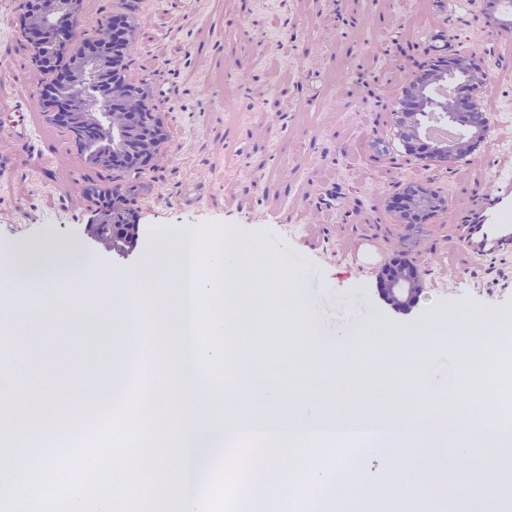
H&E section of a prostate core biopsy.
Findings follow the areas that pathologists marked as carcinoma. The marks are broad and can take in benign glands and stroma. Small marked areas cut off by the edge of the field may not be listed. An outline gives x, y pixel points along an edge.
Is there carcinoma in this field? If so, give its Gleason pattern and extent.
Yes: adenocarcinoma, Gleason pattern 3.
Pattern 3 in about 35% of the tissue.
Pattern 3:
(4, 0) (25, 52) (38, 116) (86, 176) (68, 188) (70, 204) (86, 219) (84, 236) (125, 262) (143, 221) (141, 195) (169, 148) (162, 99) (131, 56) (141, 0) (110, 0) (79, 42) (82, 0)
(511, 0) (475, 0) (485, 12) (485, 32) (467, 46) (437, 49) (405, 78) (393, 107) (395, 147) (416, 171) (386, 204) (384, 260) (369, 280) (397, 316) (408, 317) (433, 299) (428, 239) (442, 221) (460, 235) (458, 244) (471, 258) (511, 260) (511, 229) (489, 232) (492, 211) (511, 200) (511, 177) (469, 212) (458, 206) (462, 177) (489, 148) (487, 104) (511, 54)